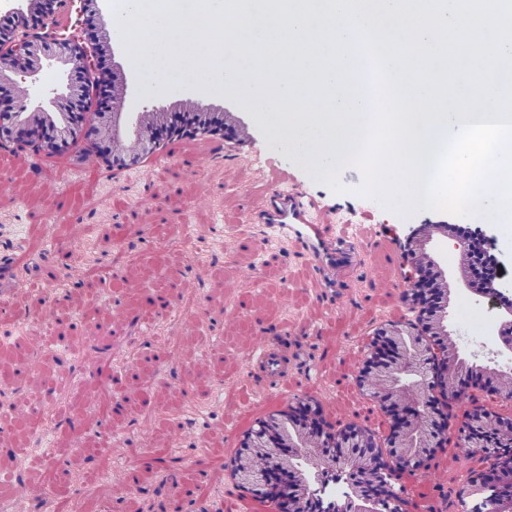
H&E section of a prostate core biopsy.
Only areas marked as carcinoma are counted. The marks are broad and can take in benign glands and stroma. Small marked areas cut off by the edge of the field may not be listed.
Benign prostatic tissue; no carcinoma.